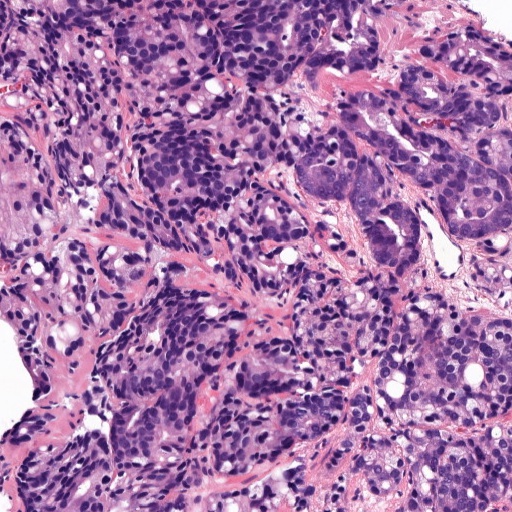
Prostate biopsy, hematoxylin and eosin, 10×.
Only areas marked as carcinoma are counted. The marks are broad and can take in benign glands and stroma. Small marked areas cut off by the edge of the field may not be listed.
Adenocarcinoma of the prostate, Gleason pattern 4 in about 35% of the tissue.
No cribriform glands.